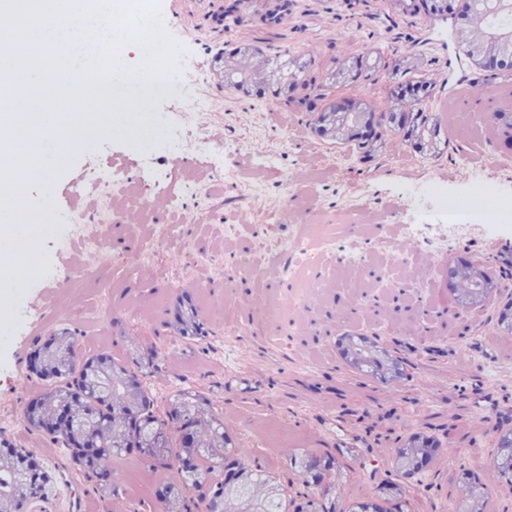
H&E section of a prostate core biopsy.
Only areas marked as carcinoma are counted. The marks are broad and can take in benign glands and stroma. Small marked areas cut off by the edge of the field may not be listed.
Prostatic adenocarcinoma, Gleason pattern 4 in about 35% and pattern 3 in under 5% of the tissue.